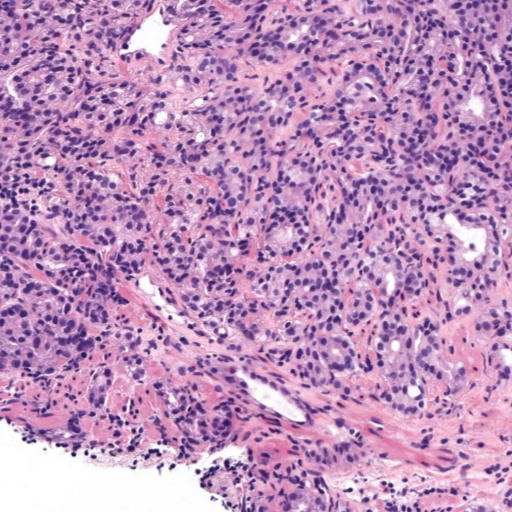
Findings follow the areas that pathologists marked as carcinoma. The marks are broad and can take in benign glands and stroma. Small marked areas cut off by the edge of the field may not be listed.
H&E section of a prostate core biopsy.
Prostatic adenocarcinoma, Gleason pattern 4 in about 90% of the tissue.